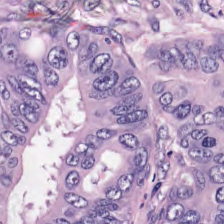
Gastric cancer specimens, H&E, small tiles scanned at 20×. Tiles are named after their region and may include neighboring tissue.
Region of tumor epithelium.
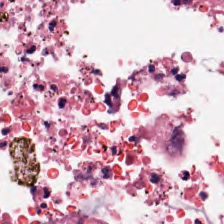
Region of debris.
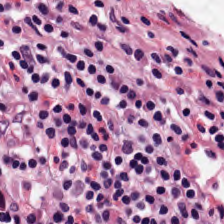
Region of lymphocyte aggregate.
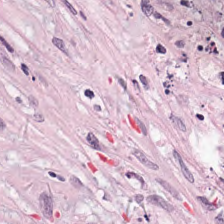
Region of stroma.
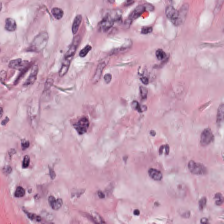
Region of stroma.
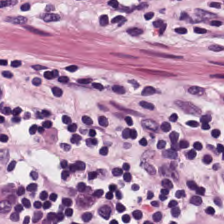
Region of lymphocyte aggregate.